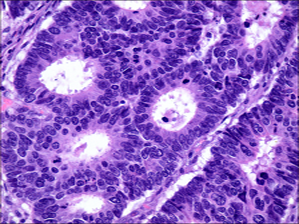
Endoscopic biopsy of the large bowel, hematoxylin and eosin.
Diagnosis: adenocarcinoma.